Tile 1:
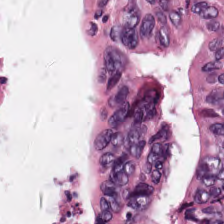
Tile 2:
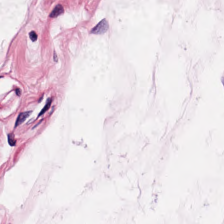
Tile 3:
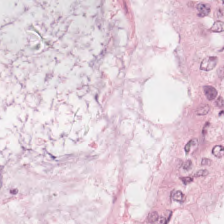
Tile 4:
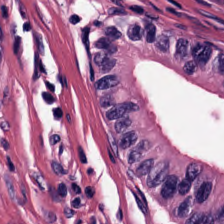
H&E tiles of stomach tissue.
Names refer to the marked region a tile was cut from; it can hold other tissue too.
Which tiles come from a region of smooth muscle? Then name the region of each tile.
None of them.
Tile 1: tumor epithelium.
Tile 2: mucin.
Tile 3: mucin.
Tile 4: tumor epithelium.